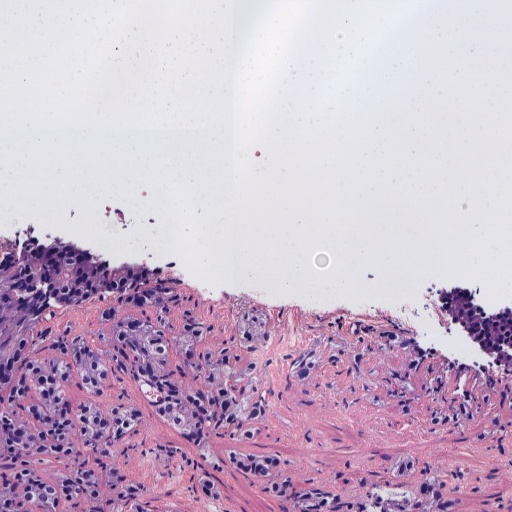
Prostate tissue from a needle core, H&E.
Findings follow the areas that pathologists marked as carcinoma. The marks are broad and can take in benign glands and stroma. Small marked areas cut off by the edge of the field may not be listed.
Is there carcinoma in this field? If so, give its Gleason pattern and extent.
Yes: adenocarcinoma, Gleason pattern 5.
Pattern 5 in about 60% of the tissue.